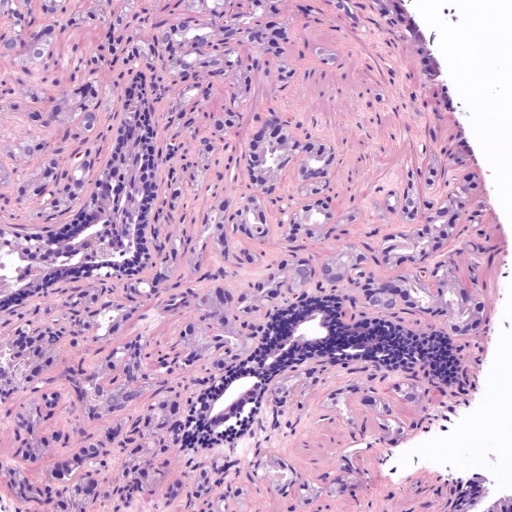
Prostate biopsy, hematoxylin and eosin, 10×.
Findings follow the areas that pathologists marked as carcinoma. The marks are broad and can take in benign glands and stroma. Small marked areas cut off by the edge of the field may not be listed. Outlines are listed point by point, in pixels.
Adenocarcinoma, Gleason pattern 4 in about 60% of the tissue.
Pattern 4:
(292, 0) (207, 0) (153, 40) (163, 141) (143, 271) (122, 284) (75, 278) (0, 317) (3, 511) (315, 511) (363, 482) (300, 470) (272, 444) (192, 466) (176, 456) (185, 406) (300, 291) (335, 289) (453, 336) (487, 325) (493, 303) (456, 247) (479, 168) (454, 175) (441, 149) (421, 167) (413, 155) (367, 208) (336, 218) (337, 151) (269, 112) (294, 78) (348, 63) (280, 22)
(200, 0) (0, 0) (1, 234) (44, 234) (76, 207) (145, 37)